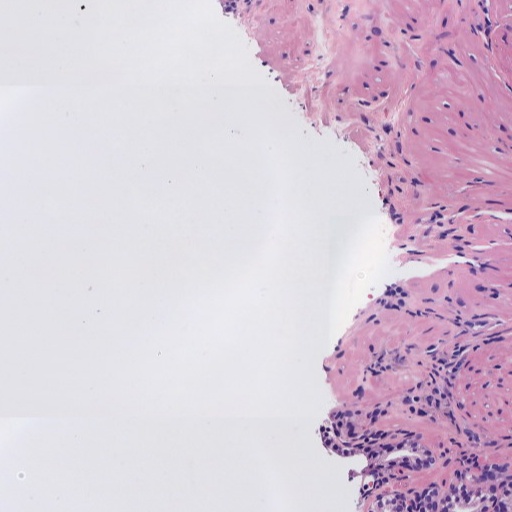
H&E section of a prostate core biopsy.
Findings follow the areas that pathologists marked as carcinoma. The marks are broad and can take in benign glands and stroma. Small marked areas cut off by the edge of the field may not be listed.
Benign prostatic tissue; no carcinoma.